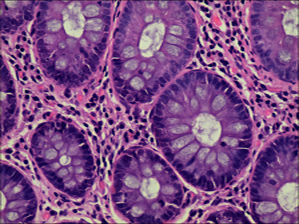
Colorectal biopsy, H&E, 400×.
The tissue shows benign colorectal glands without dysplasia.